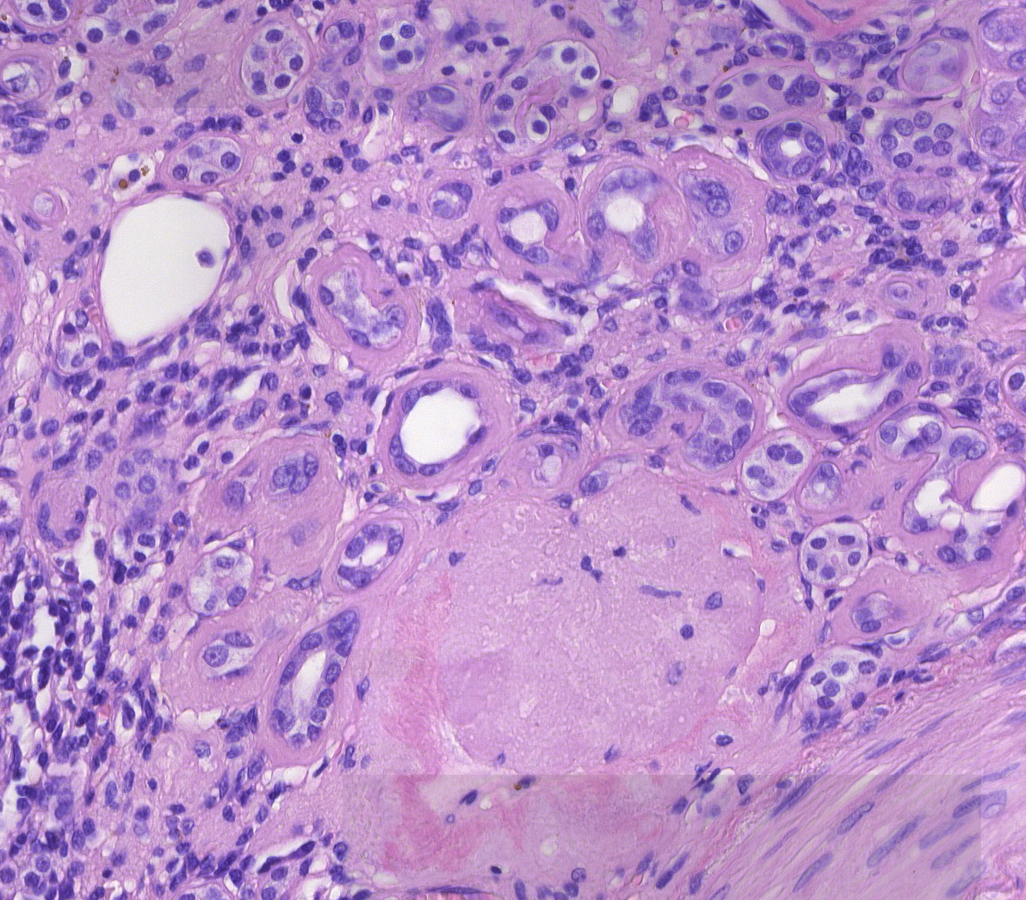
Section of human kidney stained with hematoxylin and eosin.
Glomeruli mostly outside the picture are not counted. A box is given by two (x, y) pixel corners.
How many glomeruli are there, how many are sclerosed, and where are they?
This field holds no glomerulus.